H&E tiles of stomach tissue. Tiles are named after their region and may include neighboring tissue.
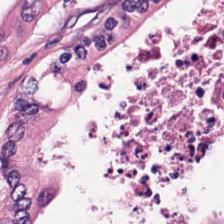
Region of debris.
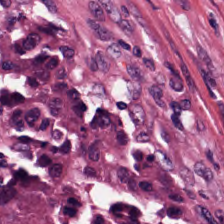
Region of tumor epithelium.